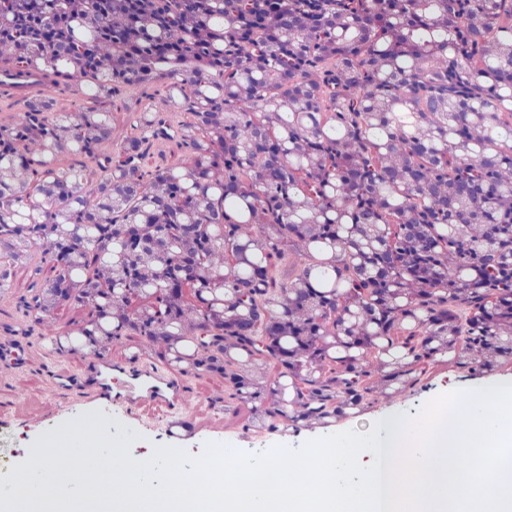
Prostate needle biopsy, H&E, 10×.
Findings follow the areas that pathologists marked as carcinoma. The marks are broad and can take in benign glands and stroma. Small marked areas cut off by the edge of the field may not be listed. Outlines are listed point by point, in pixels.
Adenocarcinoma, Gleason pattern 4 in nearly all of the tissue.
No cribriform glands.
Pattern 4:
0,0 0,337 166,371 187,401 165,436 511,365 511,0